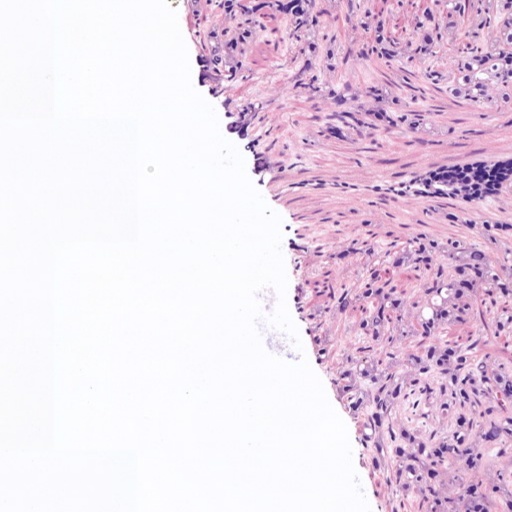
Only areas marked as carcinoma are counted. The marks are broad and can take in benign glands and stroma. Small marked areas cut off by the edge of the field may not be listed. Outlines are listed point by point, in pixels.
Prostate needle biopsy, H&E, 10×.
Diagnosis: adenocarcinoma
Gleason pattern 5: about 75% of the tissue
Pattern 5:
182,0 198,78 264,117 354,142 511,131 511,0
511,189 473,222 374,243 339,288 374,511 511,511